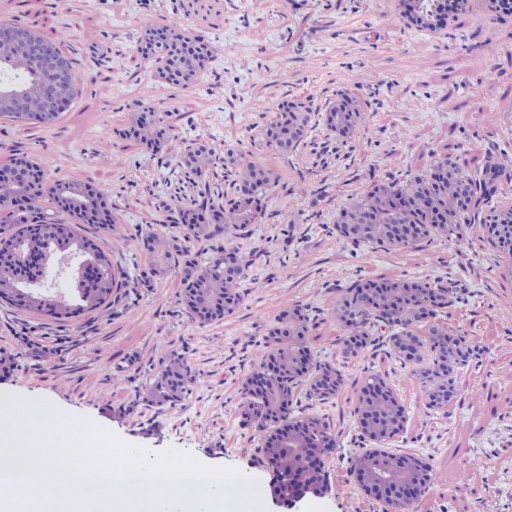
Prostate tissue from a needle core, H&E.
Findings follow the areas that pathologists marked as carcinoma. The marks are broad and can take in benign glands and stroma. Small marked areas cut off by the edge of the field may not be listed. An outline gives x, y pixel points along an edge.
Diagnosis: prostatic adenocarcinoma
Gleason pattern 3: about 55% of the tissue
Pattern 3:
(129, 0) (124, 77) (140, 94) (140, 105) (109, 120) (107, 128) (140, 175) (139, 222) (126, 222) (89, 166) (45, 151) (44, 143) (58, 133) (50, 128) (0, 158) (0, 237) (32, 221) (79, 235) (117, 235) (146, 283) (186, 323) (210, 325) (209, 333) (164, 350) (158, 374) (120, 387) (114, 396) (120, 412) (205, 410) (231, 399) (232, 415) (243, 423) (250, 471) (265, 475) (273, 499) (293, 506) (305, 492) (331, 488) (330, 502) (345, 511) (418, 511) (431, 495) (431, 478) (416, 447) (457, 415) (455, 388) (463, 374) (492, 361) (511, 337) (511, 215) (485, 203) (489, 188) (481, 166) (361, 162) (323, 195) (324, 227) (356, 254) (409, 258) (417, 266) (332, 271) (314, 290) (250, 307) (262, 226) (278, 191) (274, 172) (334, 156) (352, 139) (363, 110) (339, 83) (267, 82) (247, 93) (235, 136) (187, 136) (190, 113) (221, 69) (223, 42) (181, 23) (177, 0)